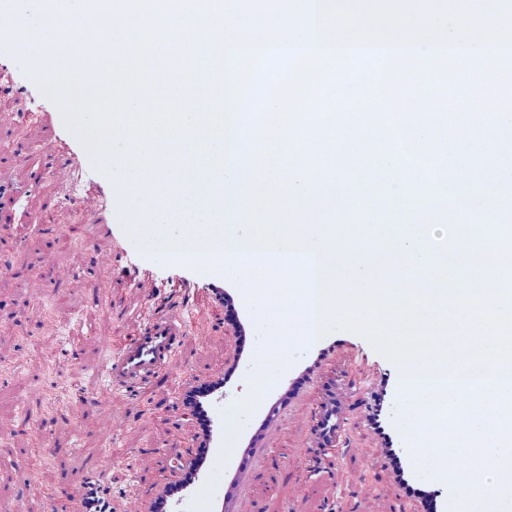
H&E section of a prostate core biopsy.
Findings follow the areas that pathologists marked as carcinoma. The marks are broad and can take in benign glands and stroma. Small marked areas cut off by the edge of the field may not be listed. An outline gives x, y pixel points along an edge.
Benign prostatic tissue; no carcinoma.